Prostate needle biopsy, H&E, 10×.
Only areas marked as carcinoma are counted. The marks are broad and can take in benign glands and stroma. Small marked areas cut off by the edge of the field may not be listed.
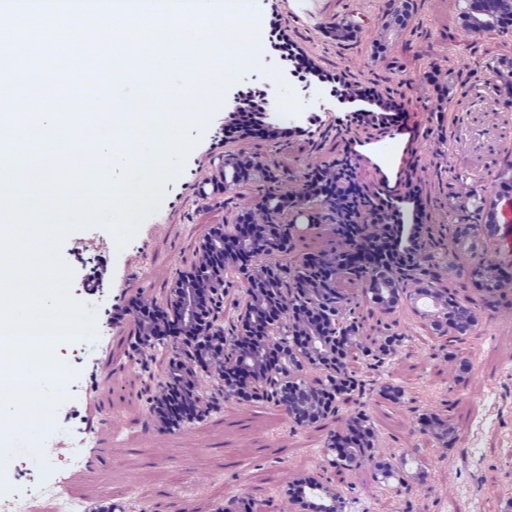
Adenocarcinoma of the prostate, Gleason pattern 4 in under 5% of the tissue.
No cribriform glands.